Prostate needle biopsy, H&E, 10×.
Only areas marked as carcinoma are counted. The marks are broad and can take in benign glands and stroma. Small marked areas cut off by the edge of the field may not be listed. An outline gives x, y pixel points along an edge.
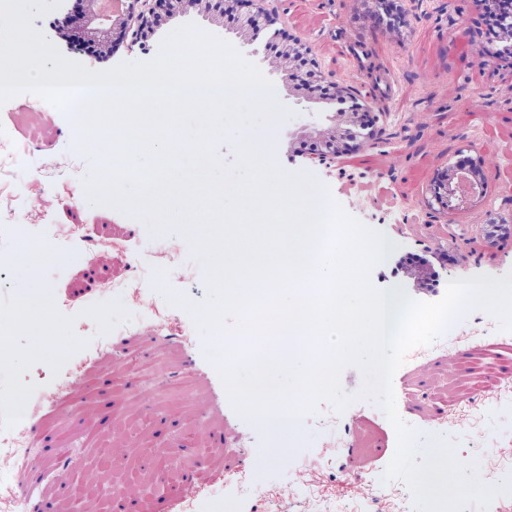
Adenocarcinoma of the prostate, Gleason pattern 3 in about 10% of the tissue.
Pattern 3:
(68, 53) (87, 61) (112, 59) (139, 34) (152, 0) (68, 0) (64, 18)
(511, 0) (449, 0) (455, 1) (463, 29) (484, 55) (484, 106) (474, 141) (436, 169) (432, 177) (432, 209) (442, 214) (462, 211) (463, 216) (474, 211) (477, 201) (493, 182) (493, 168) (486, 161) (484, 136) (497, 103) (511, 82)